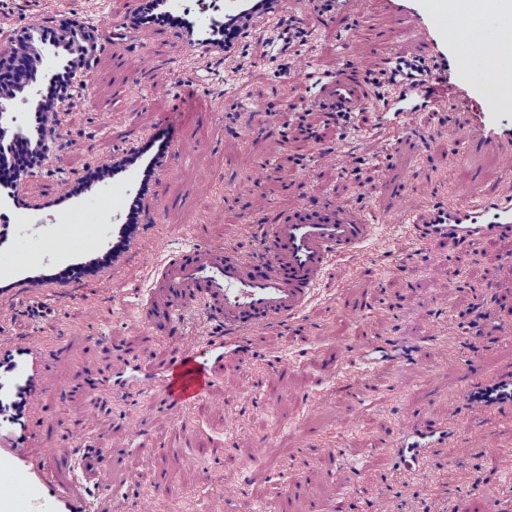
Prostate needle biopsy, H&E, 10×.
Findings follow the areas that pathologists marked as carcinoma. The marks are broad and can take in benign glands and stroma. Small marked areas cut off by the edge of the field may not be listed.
No carcinoma. Benign prostate.